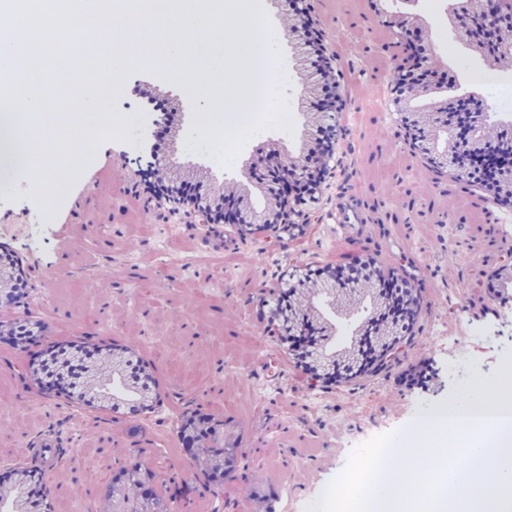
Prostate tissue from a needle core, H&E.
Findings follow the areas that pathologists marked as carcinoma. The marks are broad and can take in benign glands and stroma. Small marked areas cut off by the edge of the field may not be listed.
Adenocarcinoma, Gleason pattern 4 in about 5% of the tissue.